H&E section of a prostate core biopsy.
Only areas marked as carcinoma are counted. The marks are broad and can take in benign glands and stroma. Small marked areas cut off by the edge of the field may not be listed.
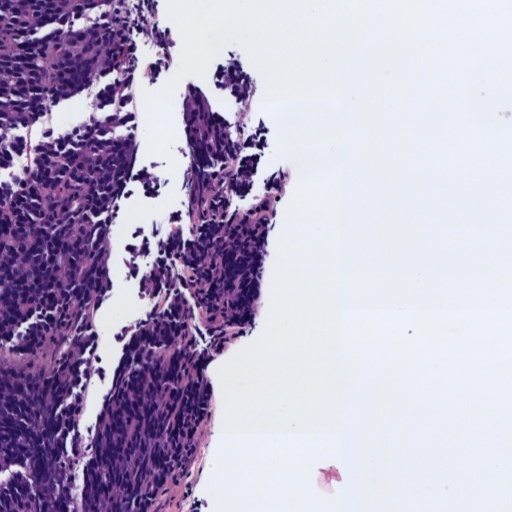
Diagnosis: adenocarcinoma
Gleason pattern 5: under 5% of the tissue